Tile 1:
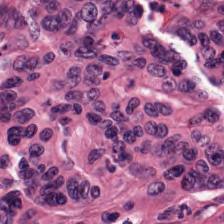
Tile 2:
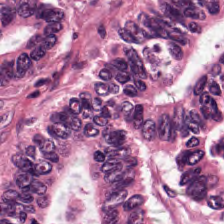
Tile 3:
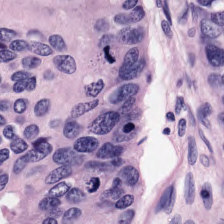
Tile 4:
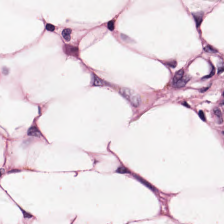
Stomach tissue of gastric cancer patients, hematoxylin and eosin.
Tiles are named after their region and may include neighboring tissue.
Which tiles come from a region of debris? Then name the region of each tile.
None of them.
Tile 1: tumor epithelium.
Tile 2: tumor epithelium.
Tile 3: tumor epithelium.
Tile 4: adipose tissue.